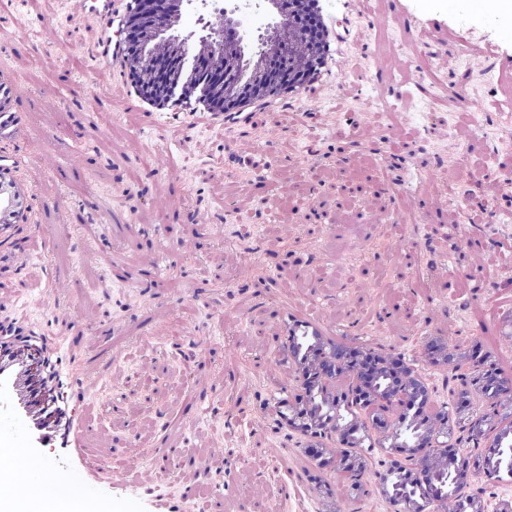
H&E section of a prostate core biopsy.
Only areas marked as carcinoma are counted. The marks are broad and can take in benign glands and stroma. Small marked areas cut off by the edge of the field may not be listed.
Adenocarcinoma, Gleason pattern 3 in about 20% of the tissue.